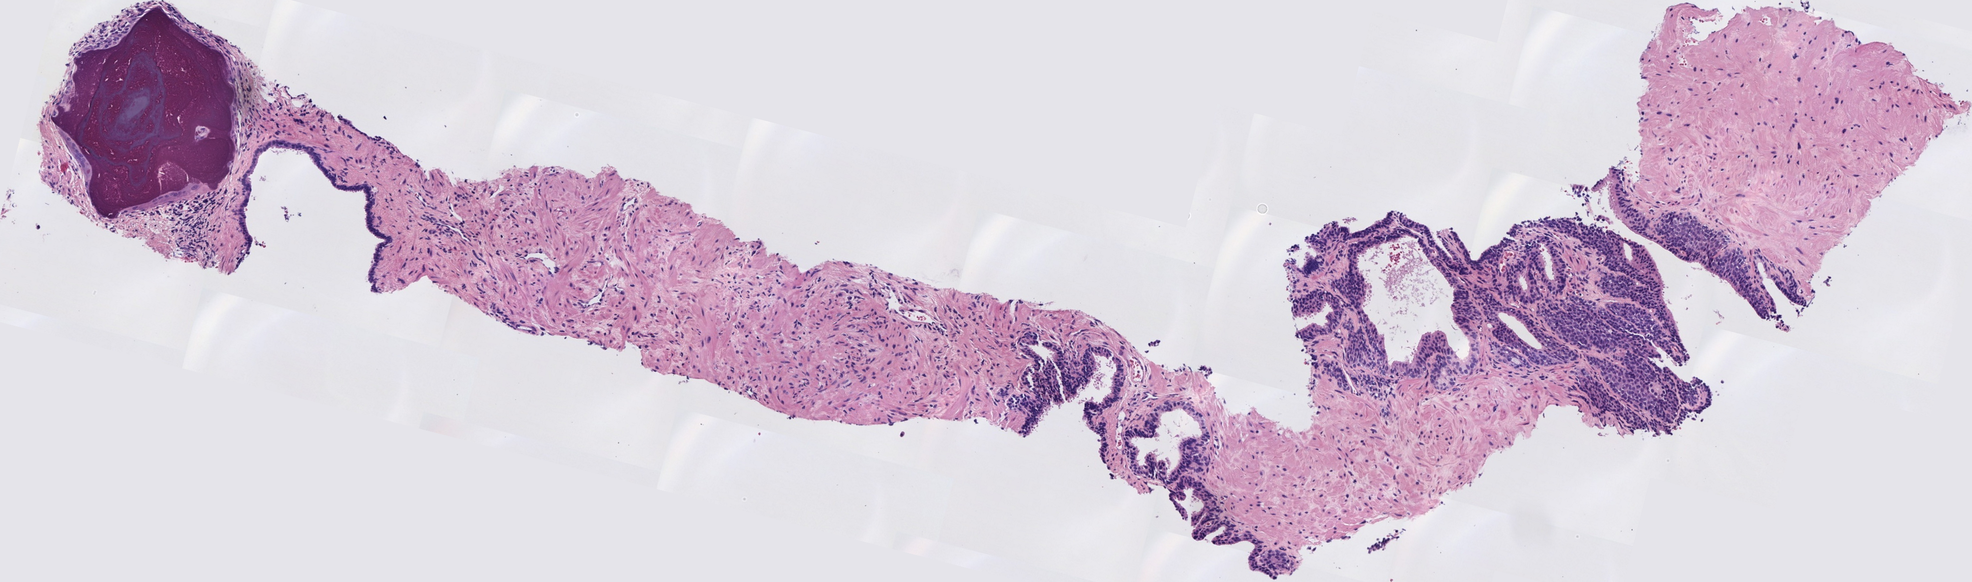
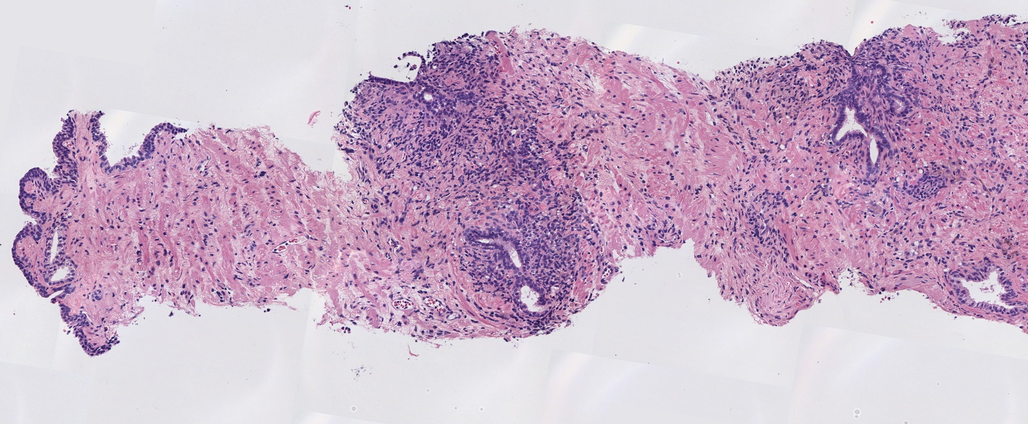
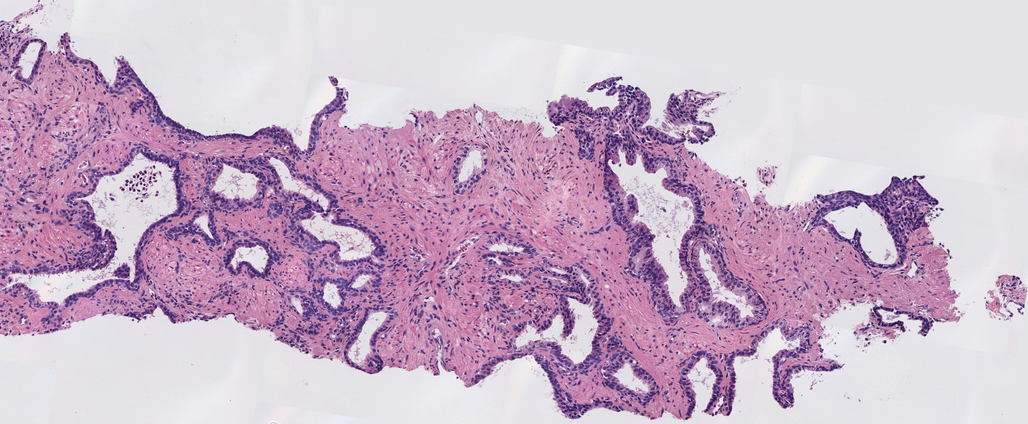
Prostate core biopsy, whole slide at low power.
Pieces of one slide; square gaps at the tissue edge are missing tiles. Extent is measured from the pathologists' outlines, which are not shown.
Benign prostatic tissue; no carcinoma.